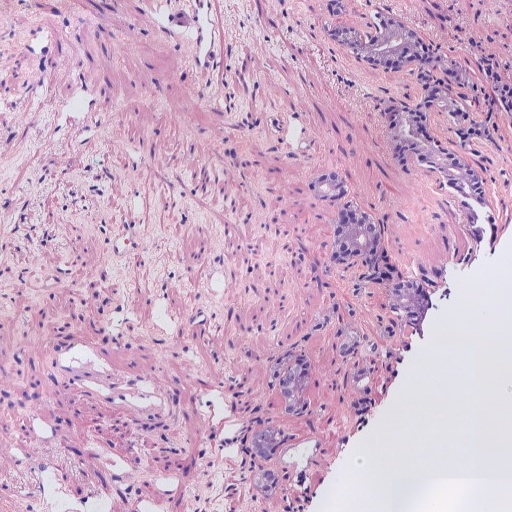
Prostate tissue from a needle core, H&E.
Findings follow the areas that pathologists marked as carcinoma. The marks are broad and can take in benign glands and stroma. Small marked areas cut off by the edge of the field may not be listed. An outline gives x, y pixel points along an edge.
Diagnosis: adenocarcinoma of the prostate
Gleason pattern 4: about 20% of the tissue
No cribriform glands.
Pattern 4:
348,0 330,1 328,16 321,19 321,28 349,64 378,72 397,68 410,82 418,98 414,105 404,110 383,106 377,112 385,129 391,163 397,173 404,177 411,176 414,167 419,166 442,178 450,195 471,215 472,225 463,251 449,255 443,280 434,293 401,261 393,258 381,233 381,223 367,210 356,205 359,192 350,179 328,169 305,183 310,195 319,203 331,206 336,212 330,258 338,274 353,279 353,306 362,307 378,292 393,306 377,325 384,343 381,347 363,327 352,326 339,291 330,280 327,282 321,276 321,314 289,342 283,342 275,348 269,365 266,390 282,398 284,417 270,431 250,437 243,444 240,457 245,463 256,464 248,483 254,496 266,497 279,492 277,500 282,506 276,511 293,511 308,497 316,480 311,471 324,447 317,439 300,443 303,436 299,432 286,433 289,422 311,416 315,402 317,365 310,360 308,348 322,336 333,345 334,365 349,379 349,397 353,406 353,428 356,435 368,416 376,410 379,399 393,381 405,343 418,331 428,309 451,286 449,269 457,268 460,271 479,249 496,237 499,227 488,194 487,179 474,164 463,163 451,154 448,143 430,127 430,121 436,116 449,138 464,151 469,151 472,147 484,147 489,155 494,155 504,143 501,126 511,135 511,79 496,70 494,55 489,50 479,51 473,62 475,75 472,77 455,56 440,51 421,35 409,30 407,20 386,15 373,8 370,10 369,22 375,32 372,35 358,32 342,23 349,16